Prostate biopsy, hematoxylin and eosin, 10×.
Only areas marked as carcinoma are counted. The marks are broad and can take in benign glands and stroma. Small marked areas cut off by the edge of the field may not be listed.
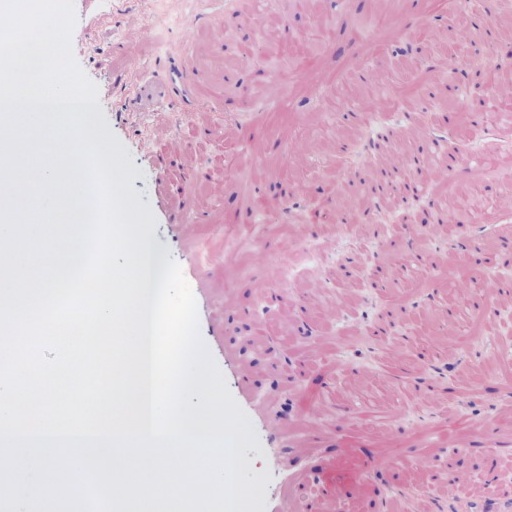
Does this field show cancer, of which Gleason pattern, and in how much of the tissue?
No carcinoma. Benign prostate.